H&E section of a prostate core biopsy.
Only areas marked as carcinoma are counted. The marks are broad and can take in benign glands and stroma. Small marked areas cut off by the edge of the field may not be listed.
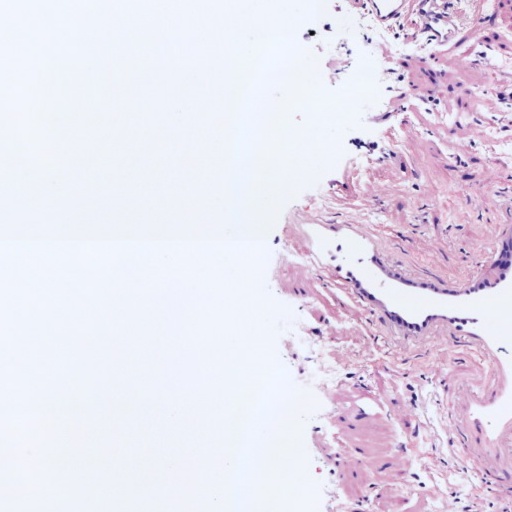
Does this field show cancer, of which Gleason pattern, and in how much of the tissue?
Benign prostatic tissue; no carcinoma.